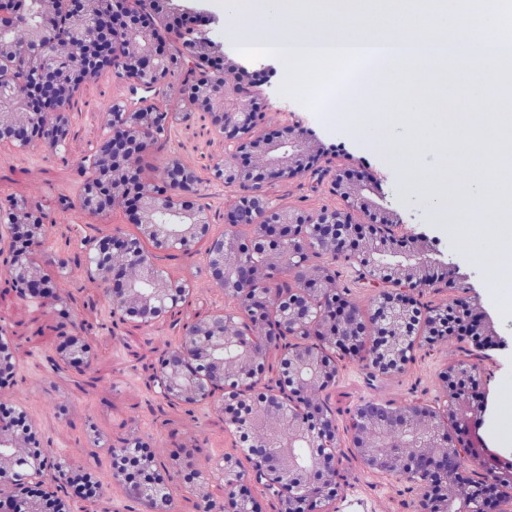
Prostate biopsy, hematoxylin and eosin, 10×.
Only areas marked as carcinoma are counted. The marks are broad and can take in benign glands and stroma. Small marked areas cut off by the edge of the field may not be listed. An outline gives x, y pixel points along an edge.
Diagnosis: prostatic adenocarcinoma
Gleason pattern 4: nearly all of the tissue
No cribriform glands.
Pattern 4:
0,0 0,511 511,511 497,366 358,178 161,8